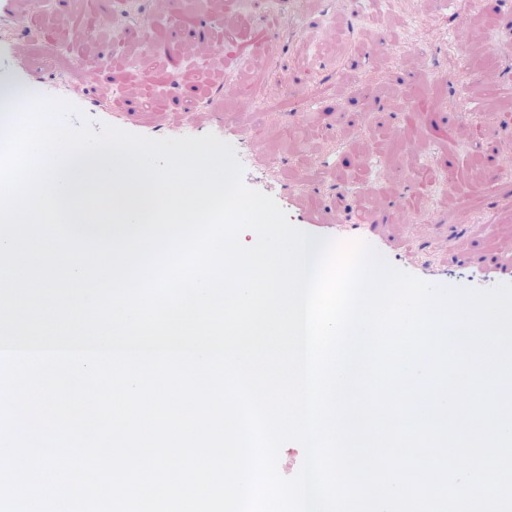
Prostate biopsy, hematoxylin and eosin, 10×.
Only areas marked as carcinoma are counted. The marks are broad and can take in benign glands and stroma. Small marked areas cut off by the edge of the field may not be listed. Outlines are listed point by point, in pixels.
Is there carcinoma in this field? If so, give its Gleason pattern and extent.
Benign prostatic tissue; no carcinoma.